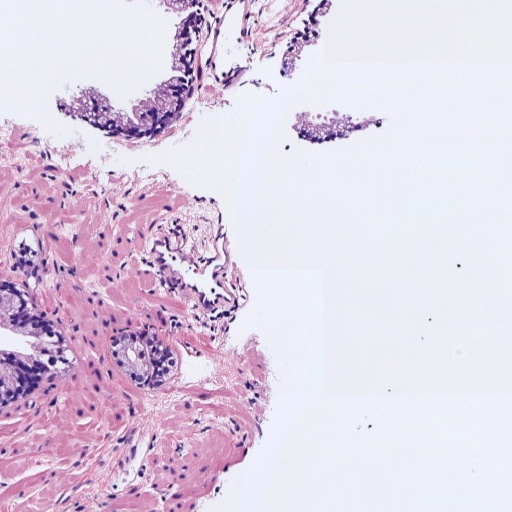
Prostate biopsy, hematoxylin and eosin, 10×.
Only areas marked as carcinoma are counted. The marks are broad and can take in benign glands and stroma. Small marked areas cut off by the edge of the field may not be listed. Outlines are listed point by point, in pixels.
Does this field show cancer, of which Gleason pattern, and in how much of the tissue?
Benign prostatic tissue; no carcinoma.